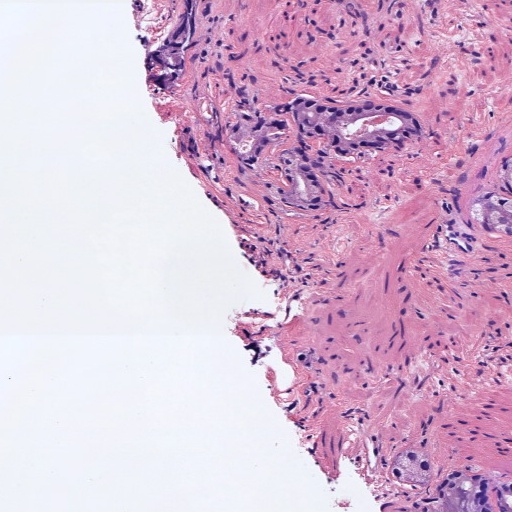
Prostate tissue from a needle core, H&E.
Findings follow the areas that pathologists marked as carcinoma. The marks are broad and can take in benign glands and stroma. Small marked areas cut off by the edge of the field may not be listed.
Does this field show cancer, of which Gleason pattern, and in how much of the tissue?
Yes: prostatic adenocarcinoma, Gleason pattern 3.
Pattern 3 in about 10% of the tissue.